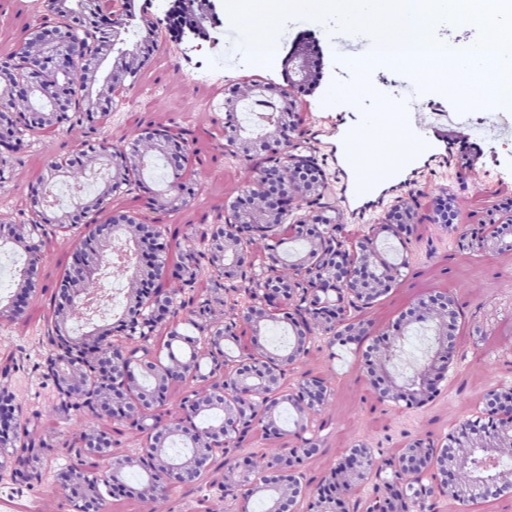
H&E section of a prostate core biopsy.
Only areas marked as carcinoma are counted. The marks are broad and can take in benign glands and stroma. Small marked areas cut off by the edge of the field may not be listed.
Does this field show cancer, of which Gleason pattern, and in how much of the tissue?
Yes: prostatic adenocarcinoma, Gleason pattern 4.
Pattern 4 in under 5% of the tissue.
No cribriform glands.